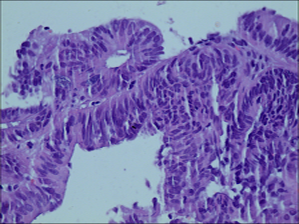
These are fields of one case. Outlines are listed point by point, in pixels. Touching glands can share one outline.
H&E section of a colorectal biopsy at high power.
Tumor in the picture above:
298,21 263,8 164,60 139,19 32,30 8,88 40,103 0,110 0,223 60,204 76,143 157,130 165,204 122,206 125,223 298,223
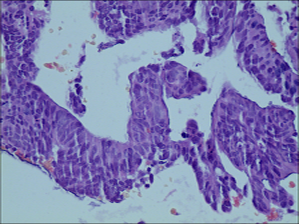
Tumor in the picture above:
0,0 0,35 6,43 6,65 0,70 0,149 42,166 76,195 112,202 133,184 148,183 152,165 168,167 187,154 206,201 228,211 227,191 233,189 239,202 242,190 223,169 217,152 221,149 249,177 256,208 290,206 291,196 279,183 298,173 298,135 290,110 271,103 262,108 236,90 225,89 214,104 207,139 190,120 184,139 172,141 163,97 191,98 205,89 203,77 168,59 183,51 177,42 162,52 162,66 141,67 129,76 128,140 97,137 31,82 35,68 29,45 49,15 48,1
76,79 76,91 74,93 70,93 70,98 67,104 71,110 78,114 84,110 84,106 82,103 83,98 81,94 80,82 78,79
102,48 122,43 135,32 165,30 191,18 196,0 95,0 99,27 111,38
202,0 201,10 206,16 208,29 205,33 197,32 194,49 200,52 207,43 210,50 206,54 216,55 233,37 239,43 238,65 252,73 265,89 280,93 282,99 290,105 298,104 298,7 290,9 286,14 290,30 285,47 293,60 296,70 294,73 270,45 262,17 254,10 250,0 245,0 243,8 237,13 236,0
This is colorectal adenocarcinoma.